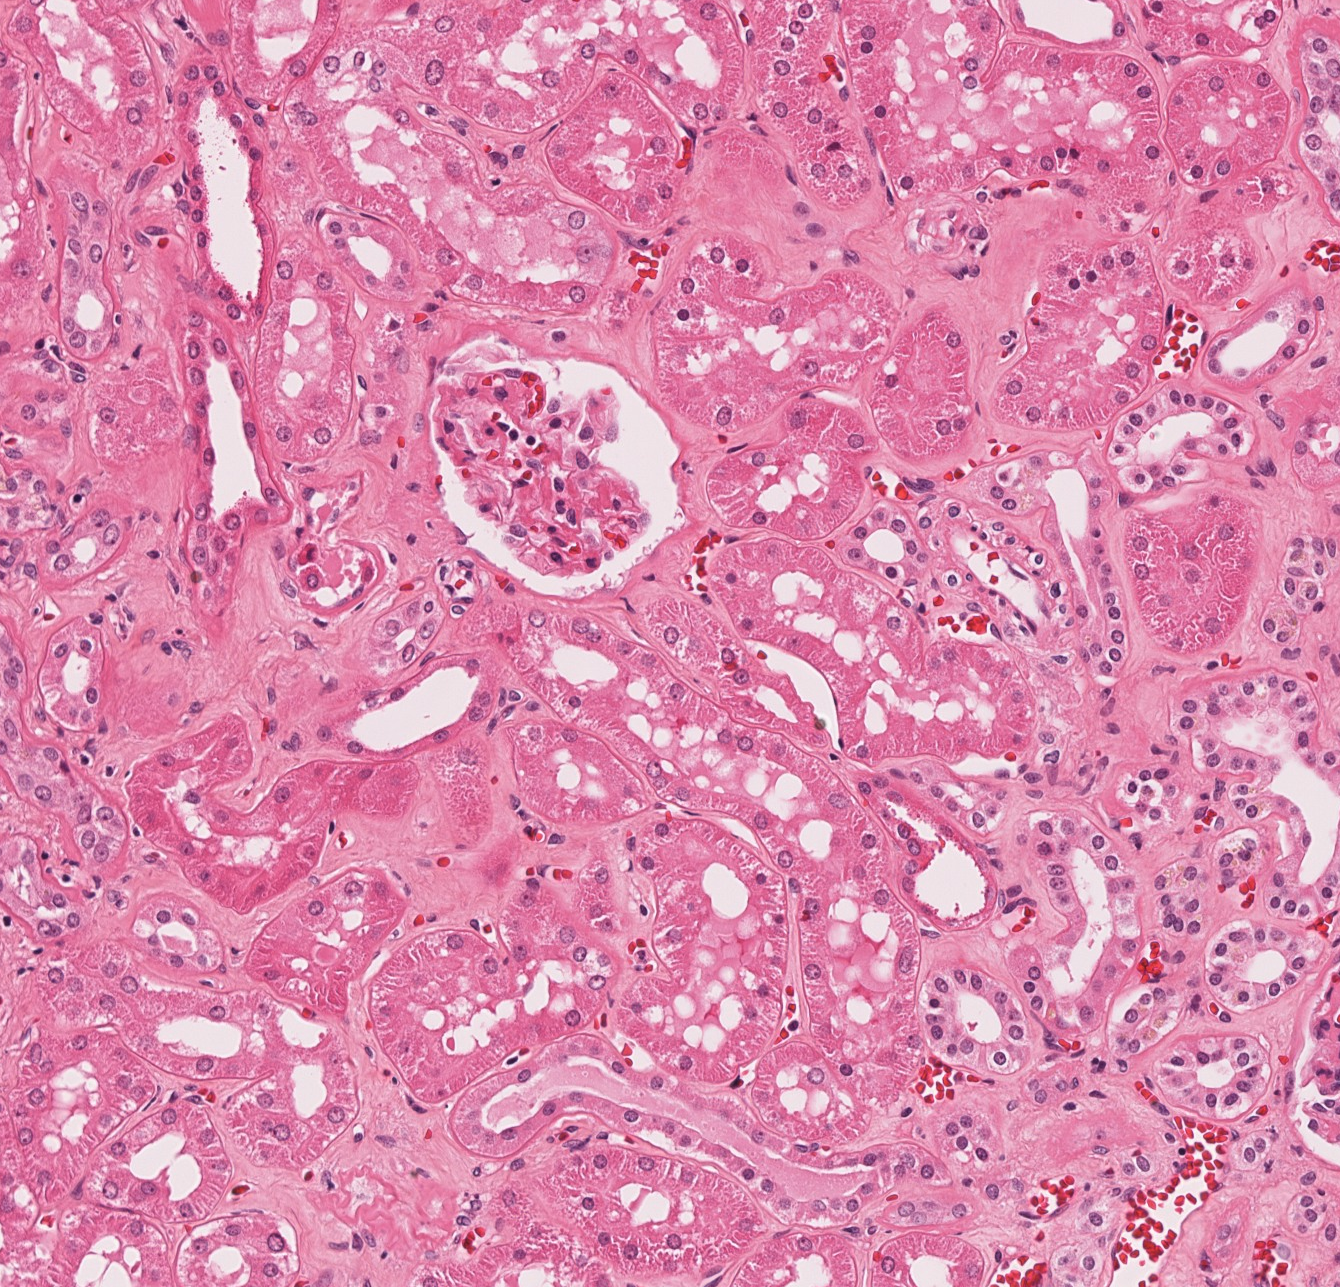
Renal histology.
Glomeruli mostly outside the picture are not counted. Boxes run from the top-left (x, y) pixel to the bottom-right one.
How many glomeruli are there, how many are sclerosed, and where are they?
One non-sclerosed glomerulus.
Non-sclerosed:
- (410, 342) to (689, 596)